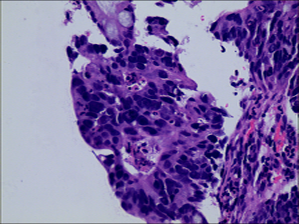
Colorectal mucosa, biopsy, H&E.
This is colorectal adenocarcinoma.